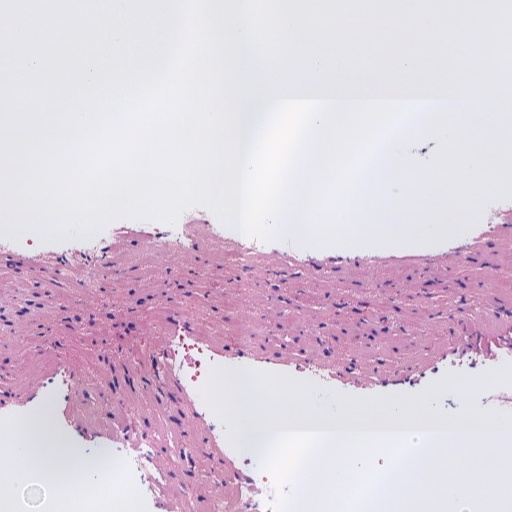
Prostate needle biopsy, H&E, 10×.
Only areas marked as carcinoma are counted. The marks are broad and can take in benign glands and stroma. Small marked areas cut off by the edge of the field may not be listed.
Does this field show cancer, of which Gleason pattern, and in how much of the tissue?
Benign prostatic tissue; no carcinoma.